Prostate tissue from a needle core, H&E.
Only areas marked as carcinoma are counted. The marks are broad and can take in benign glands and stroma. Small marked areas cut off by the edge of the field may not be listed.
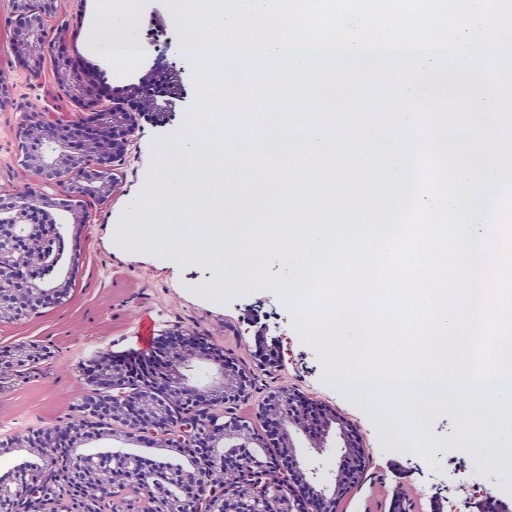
Diagnosis: adenocarcinoma of the prostate
Gleason pattern 3: about 90% of the tissue